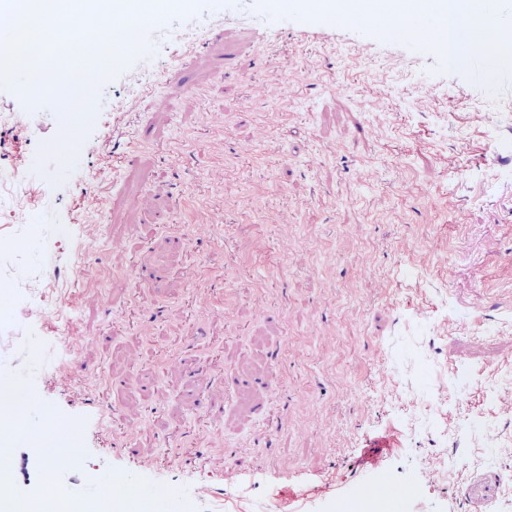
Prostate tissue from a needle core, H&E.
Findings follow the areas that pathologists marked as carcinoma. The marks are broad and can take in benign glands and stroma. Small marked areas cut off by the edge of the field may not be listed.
Benign prostatic tissue; no carcinoma.